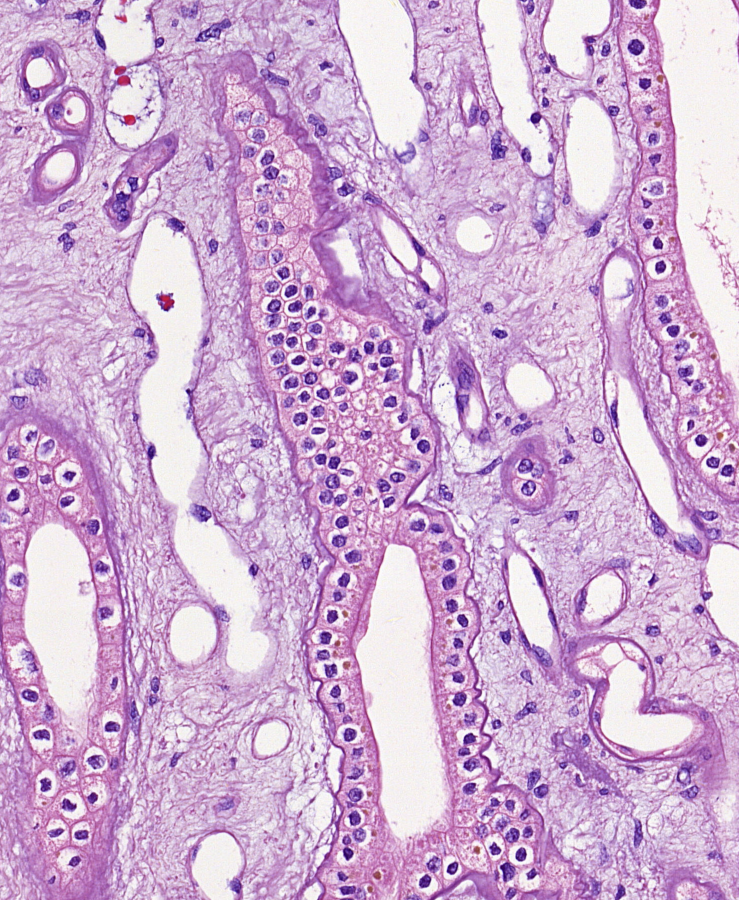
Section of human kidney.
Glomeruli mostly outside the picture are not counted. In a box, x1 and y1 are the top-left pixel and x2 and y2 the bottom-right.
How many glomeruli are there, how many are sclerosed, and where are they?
This field holds no glomerulus.